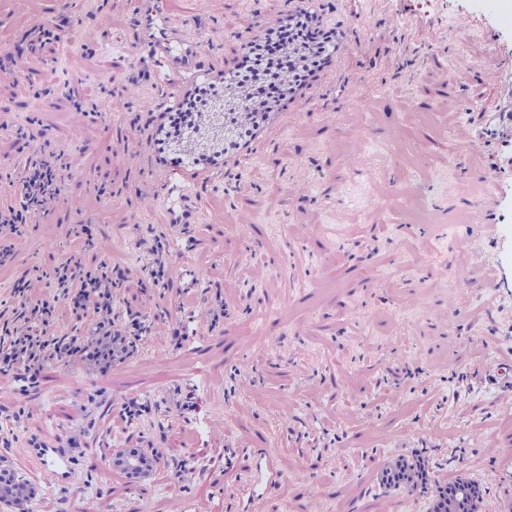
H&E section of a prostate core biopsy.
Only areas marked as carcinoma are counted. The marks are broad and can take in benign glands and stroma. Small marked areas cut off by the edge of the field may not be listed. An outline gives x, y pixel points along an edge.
Diagnosis: prostatic adenocarcinoma
Gleason pattern 5: about 10% of the tissue
Gleason pattern 4: under 5% of the tissue
Gleason pattern 3: under 5% of the tissue
Pattern 5:
0,199 0,272 10,260 17,267 0,307 0,507 30,511 37,487 15,452 24,430 41,430 75,449 89,439 112,397 105,379 128,364 147,337 167,335 170,355 178,355 192,338 209,338 235,314 226,279 218,276 199,286 175,324 175,272 160,232 151,233 136,274 123,256 106,255 94,244 89,225 78,231 79,249 66,252 48,243 38,256 20,261 28,213
Pattern 4:
374,473 374,486 378,490 394,493 407,486 410,497 414,493 430,496 431,505 424,511 480,511 486,500 487,482 503,479 511,483 511,451 493,474 443,476 433,468 426,447 414,444 409,450 398,451 391,460 383,461
Pattern 3:
25,433 25,441 27,443 28,449 36,460 38,466 39,465 44,471 47,472 52,479 58,480 58,482 67,482 68,480 74,479 73,475 78,472 77,470 80,466 80,460 78,457 73,456 69,451 65,449 67,446 66,445 65,447 58,443 52,444 51,441 45,439 44,440 42,438 43,437 40,437 39,434 35,431 28,431
108,453 106,458 107,463 114,471 113,472 125,479 135,480 136,482 146,479 147,481 159,472 160,466 158,460 149,454 138,441 134,441 133,443 128,443 127,441 119,444